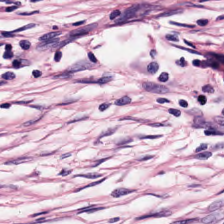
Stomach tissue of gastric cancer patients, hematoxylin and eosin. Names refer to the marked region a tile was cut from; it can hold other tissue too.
Stroma.